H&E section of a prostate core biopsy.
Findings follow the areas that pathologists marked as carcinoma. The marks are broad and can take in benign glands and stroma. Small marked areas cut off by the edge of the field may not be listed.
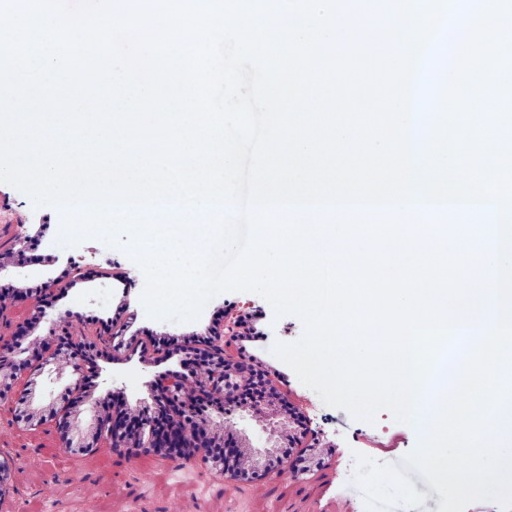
Benign prostatic tissue; no carcinoma.